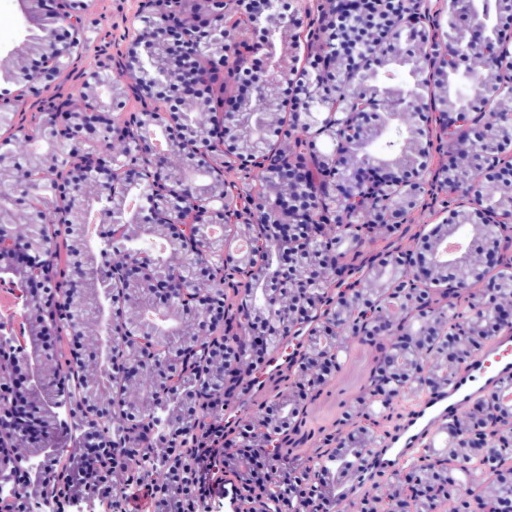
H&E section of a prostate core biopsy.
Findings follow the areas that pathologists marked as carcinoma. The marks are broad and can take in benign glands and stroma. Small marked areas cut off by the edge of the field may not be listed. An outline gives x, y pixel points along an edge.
Adenocarcinoma of the prostate, Gleason pattern 4 in nearly all of the tissue.
Pattern 4:
(0, 108) (0, 511) (167, 480) (243, 511) (511, 511) (511, 0) (111, 0) (61, 86)